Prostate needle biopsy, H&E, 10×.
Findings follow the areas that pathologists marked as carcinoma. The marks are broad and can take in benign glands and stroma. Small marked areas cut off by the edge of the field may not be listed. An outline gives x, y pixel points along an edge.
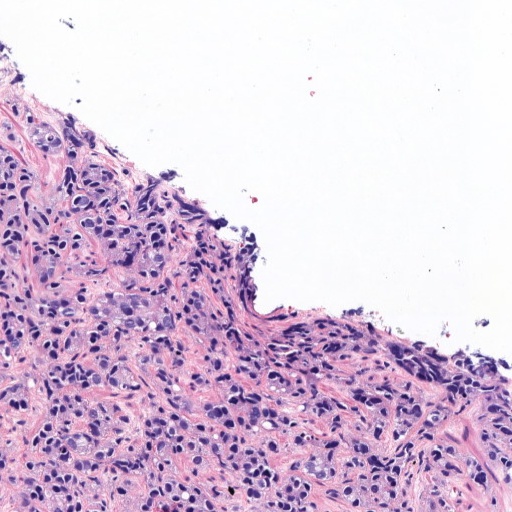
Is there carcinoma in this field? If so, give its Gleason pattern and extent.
Yes: adenocarcinoma, Gleason pattern 5.
Pattern 5 in about 85% of the tissue.
Pattern 5:
(23, 110) (0, 142) (0, 511) (416, 511) (429, 481) (502, 511) (511, 402) (338, 322) (252, 325) (198, 232)